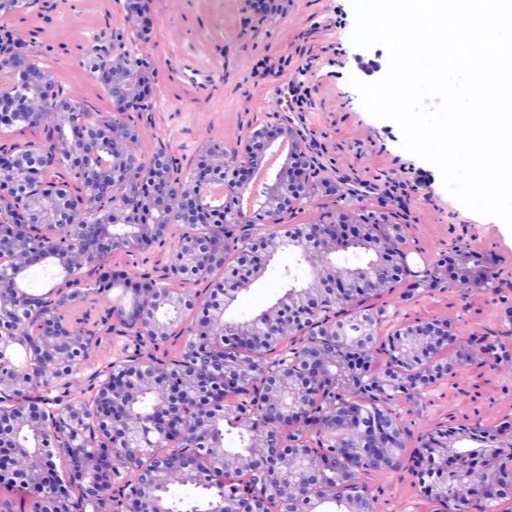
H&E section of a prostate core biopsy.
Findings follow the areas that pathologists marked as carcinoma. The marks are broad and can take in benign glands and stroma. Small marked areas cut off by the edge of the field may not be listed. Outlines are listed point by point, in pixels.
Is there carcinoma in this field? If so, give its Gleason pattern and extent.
Yes: prostatic adenocarcinoma, Gleason pattern 4.
Pattern 4 in nearly all of the tissue.
Pattern 4:
0,0 0,511 511,511 511,398 447,394 505,259 332,176 325,0